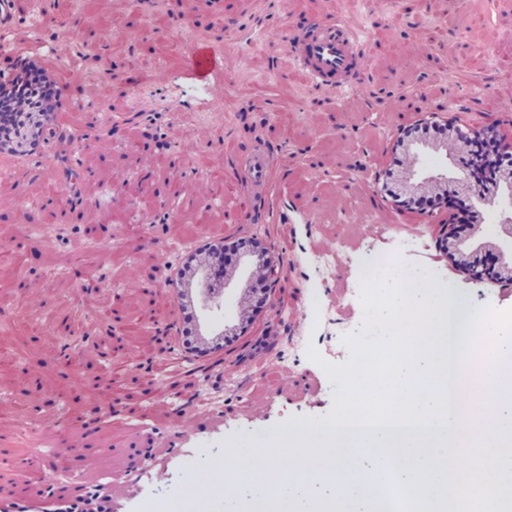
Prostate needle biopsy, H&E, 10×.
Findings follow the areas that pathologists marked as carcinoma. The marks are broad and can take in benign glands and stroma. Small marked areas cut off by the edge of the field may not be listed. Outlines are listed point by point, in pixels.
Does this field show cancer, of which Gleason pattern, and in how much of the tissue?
Benign prostatic tissue; no carcinoma.